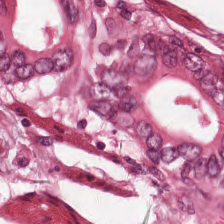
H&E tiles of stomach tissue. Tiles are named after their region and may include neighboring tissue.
Tissue class: tumor epithelium.
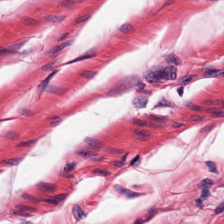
Tissue class: muscle.
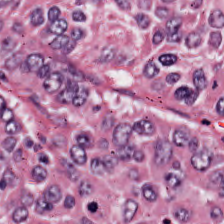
Tissue class: tumor epithelium.
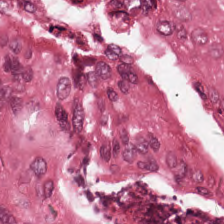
Tissue class: tumor epithelium.
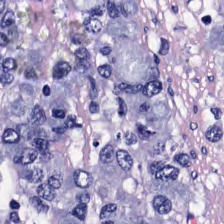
Tissue class: tumor epithelium.
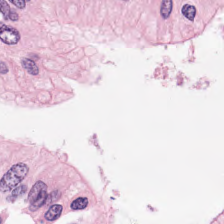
Tissue class: normal mucosa.